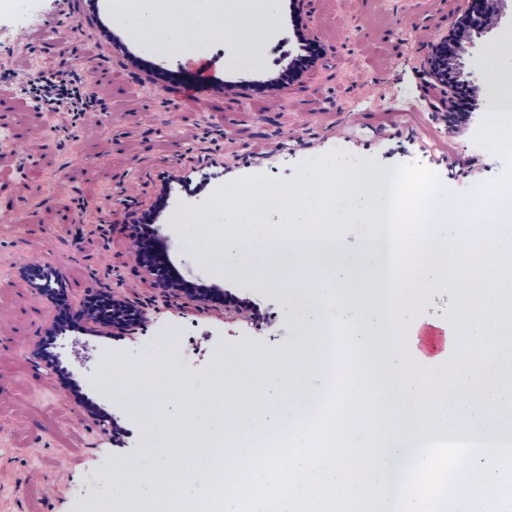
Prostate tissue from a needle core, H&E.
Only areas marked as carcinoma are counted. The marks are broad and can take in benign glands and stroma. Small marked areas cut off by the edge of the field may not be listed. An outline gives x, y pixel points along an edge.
Benign prostatic tissue; no carcinoma.